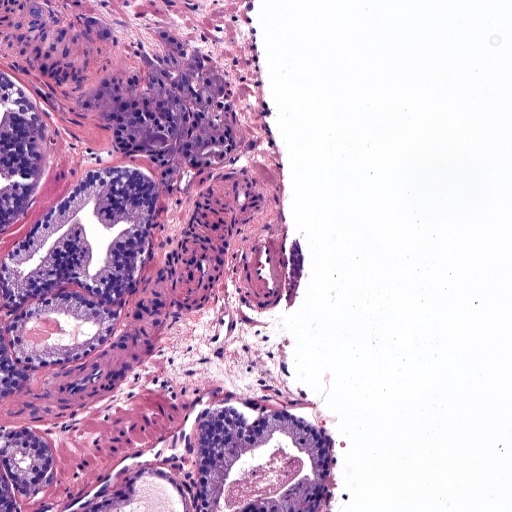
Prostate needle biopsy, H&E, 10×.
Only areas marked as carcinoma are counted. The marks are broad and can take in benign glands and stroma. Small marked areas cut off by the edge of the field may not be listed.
Adenocarcinoma of the prostate, Gleason pattern 3 in about 35% and pattern 4 in about 10% of the tissue.